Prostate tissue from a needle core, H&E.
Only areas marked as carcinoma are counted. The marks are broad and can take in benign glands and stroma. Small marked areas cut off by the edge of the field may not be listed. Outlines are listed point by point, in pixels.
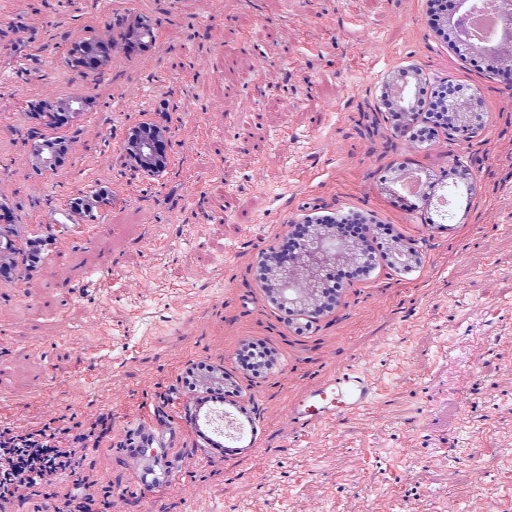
Adenocarcinoma of the prostate, Gleason pattern 3 in about 25% of the tissue.
Pattern 3:
511,0 406,0 376,29 344,82 337,132 246,226 226,315 205,331 178,328 163,348 163,365 199,423 259,423 268,407 265,358 355,277 434,237 471,197 486,166 482,122 499,96 499,69 511,61